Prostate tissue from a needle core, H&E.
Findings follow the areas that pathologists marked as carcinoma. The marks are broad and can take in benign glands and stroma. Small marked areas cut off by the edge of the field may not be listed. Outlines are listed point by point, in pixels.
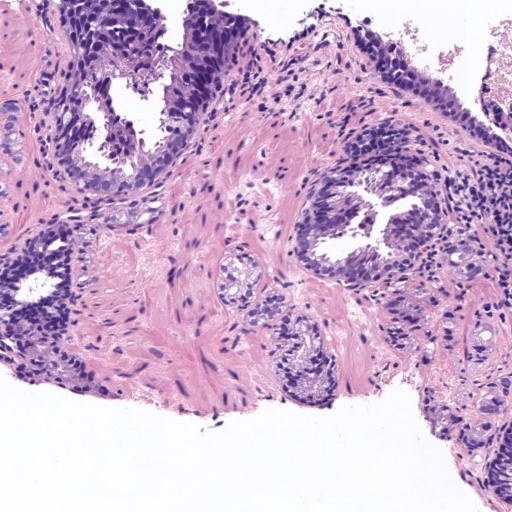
Adenocarcinoma of the prostate, Gleason pattern 4 in about 10% of the tissue.
Cribriform pattern: absent.
Pattern 4:
(19, 96) (0, 99) (0, 223) (7, 216) (7, 210) (1, 202) (10, 197) (6, 188) (6, 177) (12, 172) (21, 178) (30, 165) (28, 152) (23, 146) (27, 108) (24, 99)
(463, 240) (444, 259) (448, 310) (434, 317) (399, 294) (382, 314) (381, 334) (392, 367) (419, 380) (418, 415) (427, 433) (456, 456) (475, 460) (495, 451) (511, 425) (511, 330) (495, 317) (476, 315) (493, 273) (491, 257) (476, 240)